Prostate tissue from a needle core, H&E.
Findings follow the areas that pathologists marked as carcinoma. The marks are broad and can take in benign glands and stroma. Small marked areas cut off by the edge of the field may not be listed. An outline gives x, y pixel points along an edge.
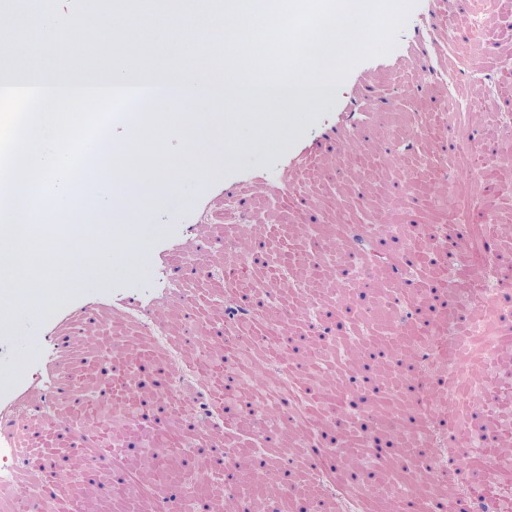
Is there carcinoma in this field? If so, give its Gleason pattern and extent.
Benign prostatic tissue; no carcinoma.